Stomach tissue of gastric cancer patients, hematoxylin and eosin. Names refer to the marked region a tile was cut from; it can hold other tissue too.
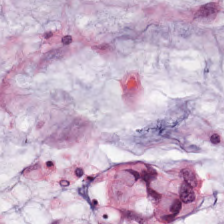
Tissue type: mucus.
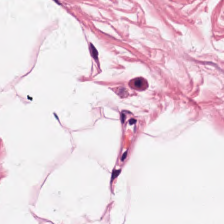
Tissue type: adipose tissue.
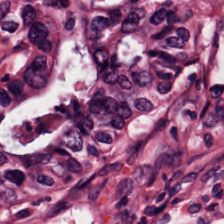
Tissue type: tumor epithelium.
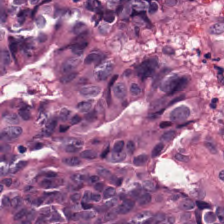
Tissue type: tumor epithelium.
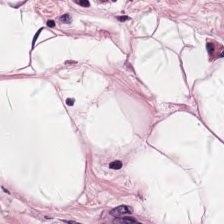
Tissue type: adipose tissue.
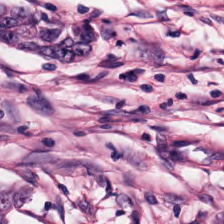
Tissue type: stroma.
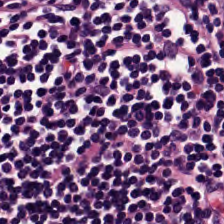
Tissue type: lymphocyte aggregate.
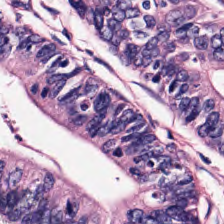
Tissue type: tumor epithelium.